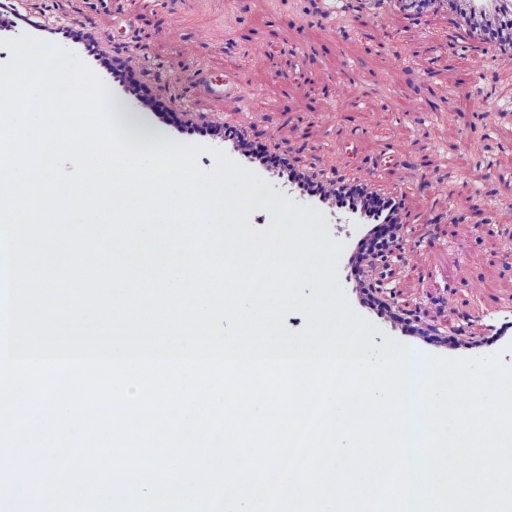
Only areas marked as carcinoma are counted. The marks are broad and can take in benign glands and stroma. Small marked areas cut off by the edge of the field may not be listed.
H&E section of a prostate core biopsy.
No carcinoma. Benign prostate.